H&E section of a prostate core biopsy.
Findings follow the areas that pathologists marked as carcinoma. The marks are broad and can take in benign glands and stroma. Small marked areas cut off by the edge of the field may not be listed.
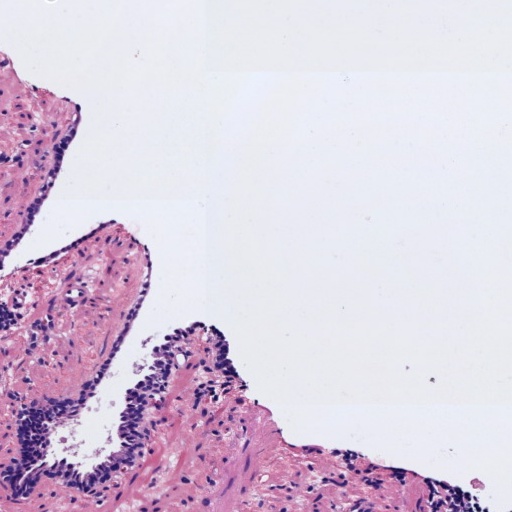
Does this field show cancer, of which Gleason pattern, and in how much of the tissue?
Benign prostatic tissue; no carcinoma.